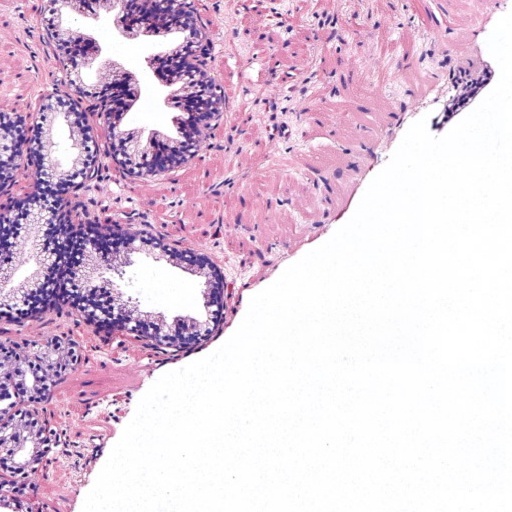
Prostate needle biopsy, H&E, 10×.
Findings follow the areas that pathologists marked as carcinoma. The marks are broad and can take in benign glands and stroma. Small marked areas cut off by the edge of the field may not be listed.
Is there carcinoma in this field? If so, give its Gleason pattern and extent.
Yes: prostatic adenocarcinoma, Gleason pattern 4.
Pattern 4 in about 5% of the tissue.
No cribriform glands.